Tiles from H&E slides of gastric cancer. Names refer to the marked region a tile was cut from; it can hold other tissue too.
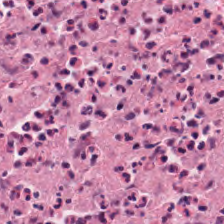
Region of debris.
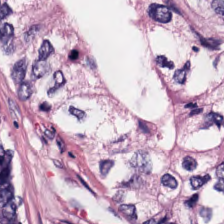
Region of tumor epithelium.